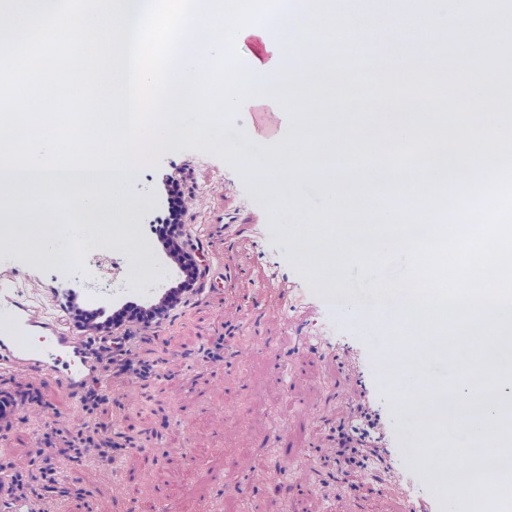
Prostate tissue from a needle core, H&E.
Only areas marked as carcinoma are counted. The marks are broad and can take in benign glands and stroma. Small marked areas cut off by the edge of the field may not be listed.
No carcinoma. Benign prostate.